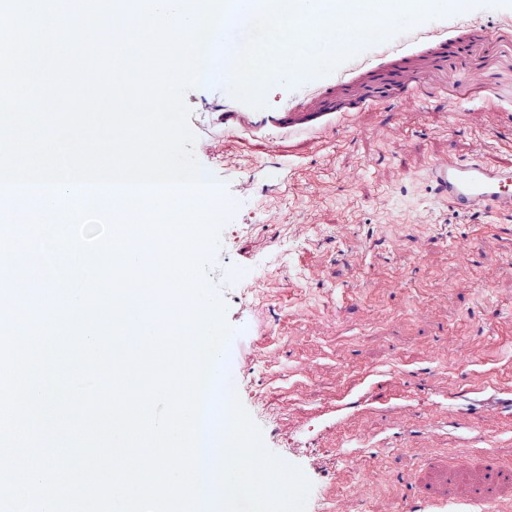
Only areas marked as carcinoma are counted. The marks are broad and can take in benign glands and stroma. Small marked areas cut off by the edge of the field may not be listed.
Prostate biopsy, hematoxylin and eosin, 10×.
No carcinoma. Benign prostate.